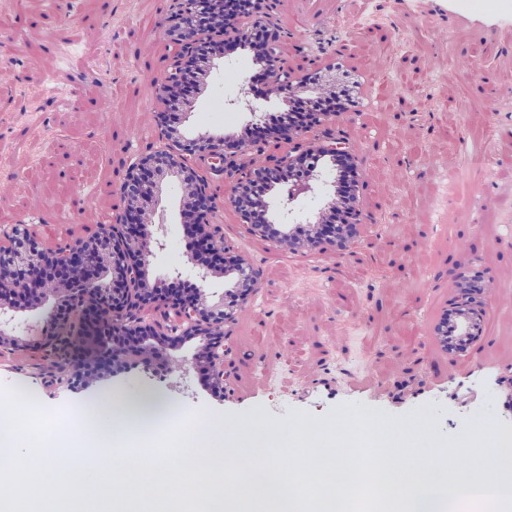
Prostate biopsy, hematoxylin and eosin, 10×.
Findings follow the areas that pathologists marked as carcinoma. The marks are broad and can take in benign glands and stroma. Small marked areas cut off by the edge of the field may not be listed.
Benign prostatic tissue; no carcinoma.